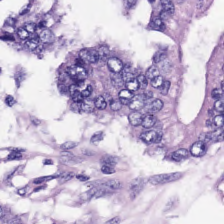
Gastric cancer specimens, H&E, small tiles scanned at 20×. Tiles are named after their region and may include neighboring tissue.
Region of tumor epithelium.
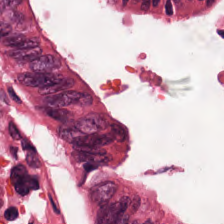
Region of tumor epithelium.